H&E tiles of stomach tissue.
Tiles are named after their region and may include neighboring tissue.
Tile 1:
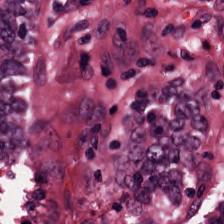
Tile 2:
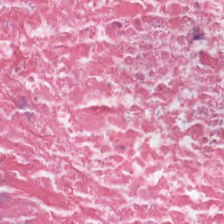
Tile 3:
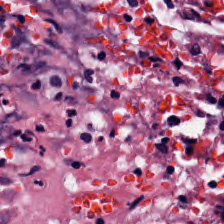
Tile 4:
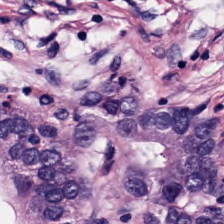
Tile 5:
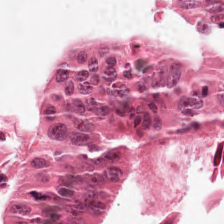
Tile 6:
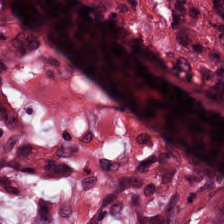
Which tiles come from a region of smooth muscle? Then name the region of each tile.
None of them.
Tile 1: tumor epithelium.
Tile 2: debris.
Tile 3: debris.
Tile 4: tumor epithelium.
Tile 5: tumor epithelium.
Tile 6: tumor epithelium.